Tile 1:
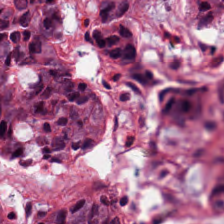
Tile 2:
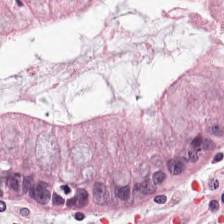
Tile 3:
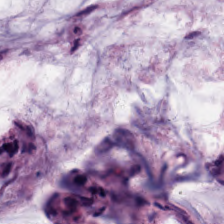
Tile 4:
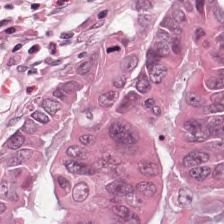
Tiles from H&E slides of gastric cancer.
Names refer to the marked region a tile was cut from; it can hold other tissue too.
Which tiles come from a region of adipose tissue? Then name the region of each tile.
None of them.
Tile 1: tumor epithelium.
Tile 2: normal mucosa.
Tile 3: mucus.
Tile 4: tumor epithelium.